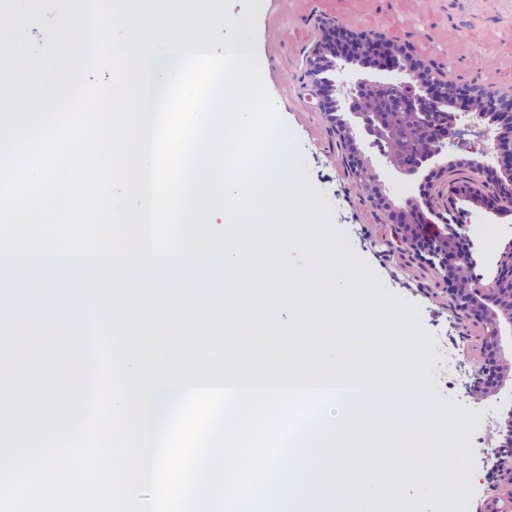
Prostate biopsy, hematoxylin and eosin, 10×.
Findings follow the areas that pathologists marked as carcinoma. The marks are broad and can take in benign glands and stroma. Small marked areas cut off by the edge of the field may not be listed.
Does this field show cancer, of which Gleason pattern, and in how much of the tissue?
Benign prostatic tissue; no carcinoma.